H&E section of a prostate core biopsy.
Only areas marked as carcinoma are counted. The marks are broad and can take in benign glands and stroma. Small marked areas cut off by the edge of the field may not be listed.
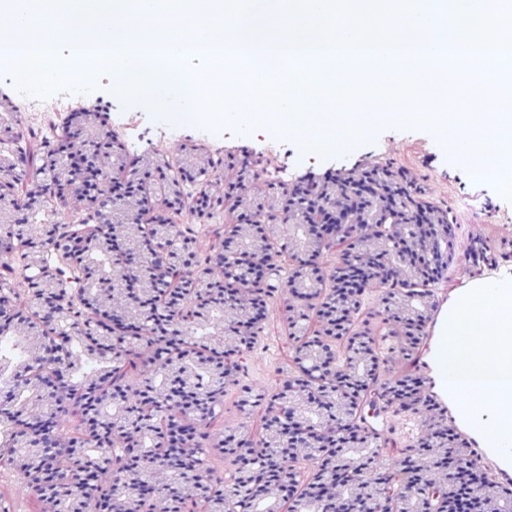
Diagnosis: adenocarcinoma of the prostate
Gleason pattern 4: nearly all of the tissue